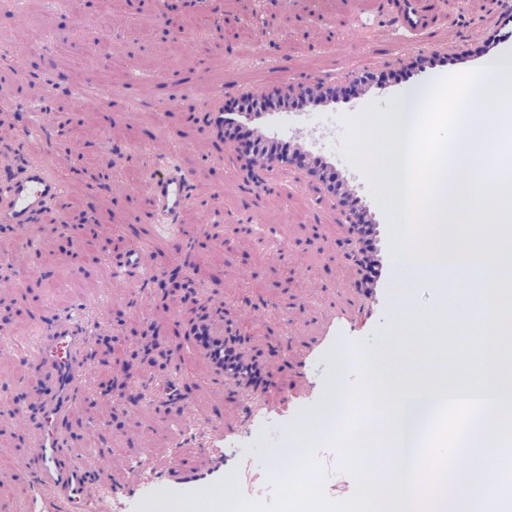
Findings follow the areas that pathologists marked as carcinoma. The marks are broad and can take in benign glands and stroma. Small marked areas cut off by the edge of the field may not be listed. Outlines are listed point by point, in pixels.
Prostate tissue from a needle core, H&E.
No carcinoma. Benign prostate.